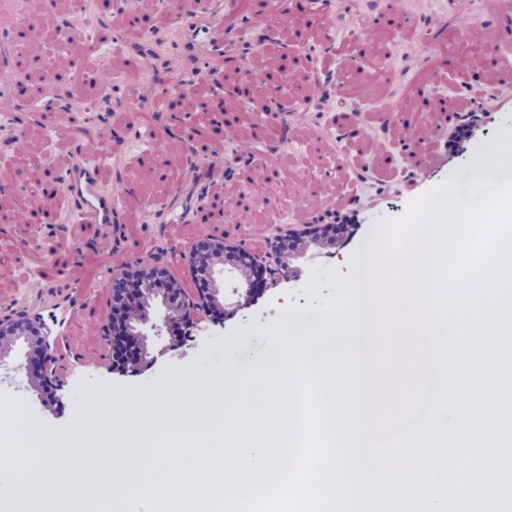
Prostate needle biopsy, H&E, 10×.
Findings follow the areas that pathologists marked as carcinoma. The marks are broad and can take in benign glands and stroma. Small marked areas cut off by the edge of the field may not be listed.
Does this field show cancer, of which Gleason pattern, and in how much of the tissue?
No carcinoma. Benign prostate.